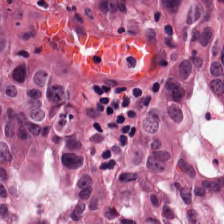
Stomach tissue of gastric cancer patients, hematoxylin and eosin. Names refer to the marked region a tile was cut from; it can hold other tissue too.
Tissue type: tumor epithelium.
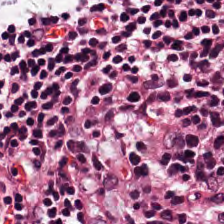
Tissue type: lymphocyte aggregate.
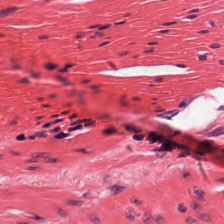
Tissue type: smooth muscle.
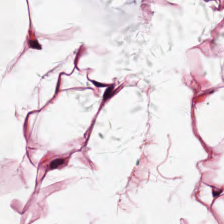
Tissue type: adipose tissue.
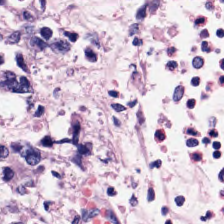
Tissue type: debris.
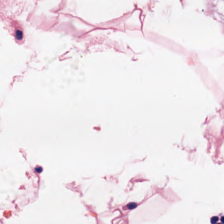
Tissue type: adipose tissue.